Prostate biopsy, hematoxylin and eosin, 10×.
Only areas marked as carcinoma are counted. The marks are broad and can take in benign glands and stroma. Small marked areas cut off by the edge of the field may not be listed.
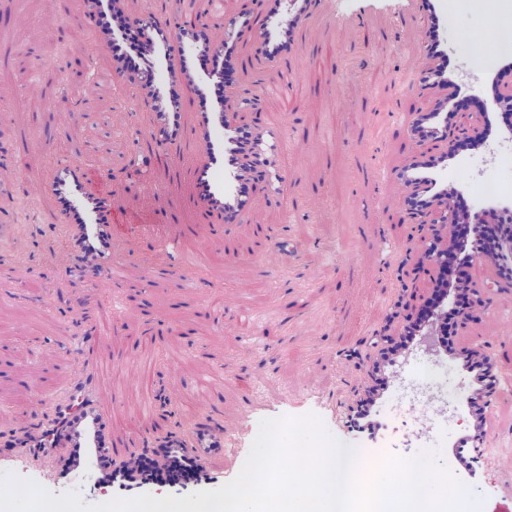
Benign prostatic tissue; no carcinoma.